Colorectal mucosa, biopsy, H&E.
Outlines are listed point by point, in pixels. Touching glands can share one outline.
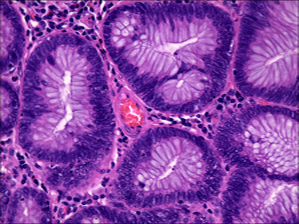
Glands:
(4, 0) (0, 0) (0, 73) (16, 63) (24, 48) (21, 21)
(0, 80) (0, 133) (5, 133) (13, 125) (17, 96) (5, 81)
(15, 193) (10, 203) (8, 223) (51, 223) (48, 216) (48, 200) (42, 192) (24, 187)
(51, 36) (28, 59) (20, 144) (45, 160) (95, 159) (111, 145) (107, 136) (114, 125) (100, 57) (77, 36)
(92, 166) (88, 163) (78, 166) (76, 168) (73, 168) (70, 166) (69, 167) (59, 166) (51, 174) (48, 179) (55, 185) (61, 184) (64, 186) (68, 186) (70, 184) (76, 185) (79, 182) (79, 180) (91, 169)
(64, 223) (177, 223) (178, 215) (168, 209) (148, 211) (140, 215) (126, 216) (106, 207) (98, 206) (82, 209)
(113, 11) (103, 29) (107, 48) (145, 103) (195, 113) (223, 90) (232, 33) (225, 11) (172, 0)
(114, 180) (119, 199) (142, 207) (180, 199) (207, 200) (223, 173) (202, 137) (163, 127) (141, 135) (121, 161)
(224, 120) (215, 141) (237, 168) (222, 202) (223, 223) (298, 223) (298, 113) (256, 105)
(247, 0) (234, 80) (246, 95) (298, 104) (298, 0)
Impression: low-grade dysplasia (intraepithelial neoplasia).